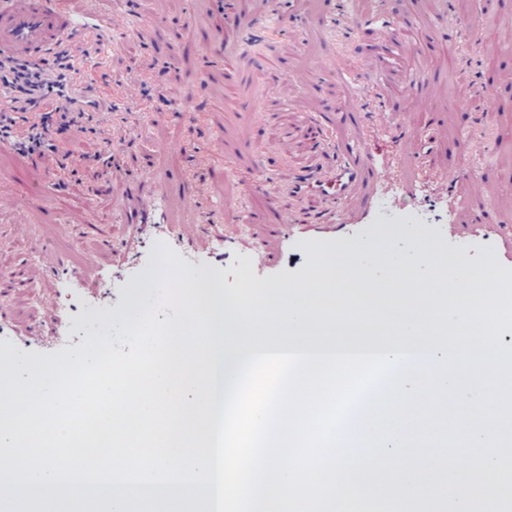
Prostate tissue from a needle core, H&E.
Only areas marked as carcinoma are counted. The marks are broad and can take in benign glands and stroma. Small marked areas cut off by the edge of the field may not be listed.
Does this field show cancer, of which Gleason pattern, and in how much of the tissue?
No carcinoma. Benign prostate.